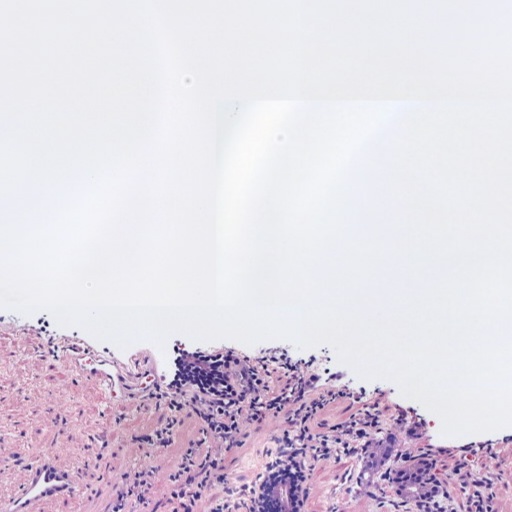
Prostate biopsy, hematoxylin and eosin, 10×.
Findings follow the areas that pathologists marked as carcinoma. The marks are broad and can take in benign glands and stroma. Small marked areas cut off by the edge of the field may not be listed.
Prostatic adenocarcinoma, Gleason pattern 4 in about 5% of the tissue.
No cribriform glands.